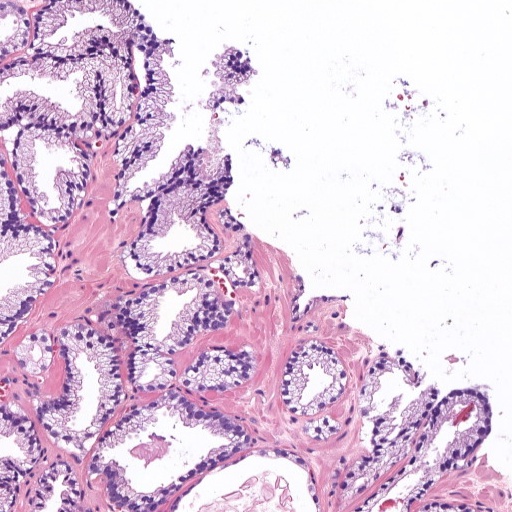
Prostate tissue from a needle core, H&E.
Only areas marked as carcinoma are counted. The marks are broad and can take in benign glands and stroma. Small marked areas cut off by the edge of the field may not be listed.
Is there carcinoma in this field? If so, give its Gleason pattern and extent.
Yes: prostatic adenocarcinoma, Gleason pattern 3.
Pattern 3 in nearly all of the tissue.